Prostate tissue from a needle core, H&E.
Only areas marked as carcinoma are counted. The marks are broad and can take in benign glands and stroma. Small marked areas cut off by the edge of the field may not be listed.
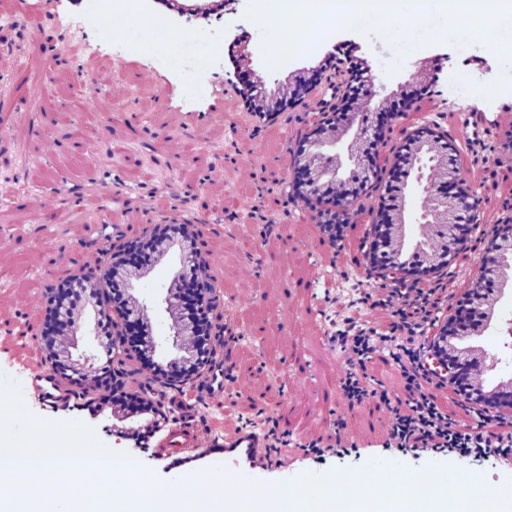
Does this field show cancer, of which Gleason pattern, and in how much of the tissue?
No carcinoma. Benign prostate.